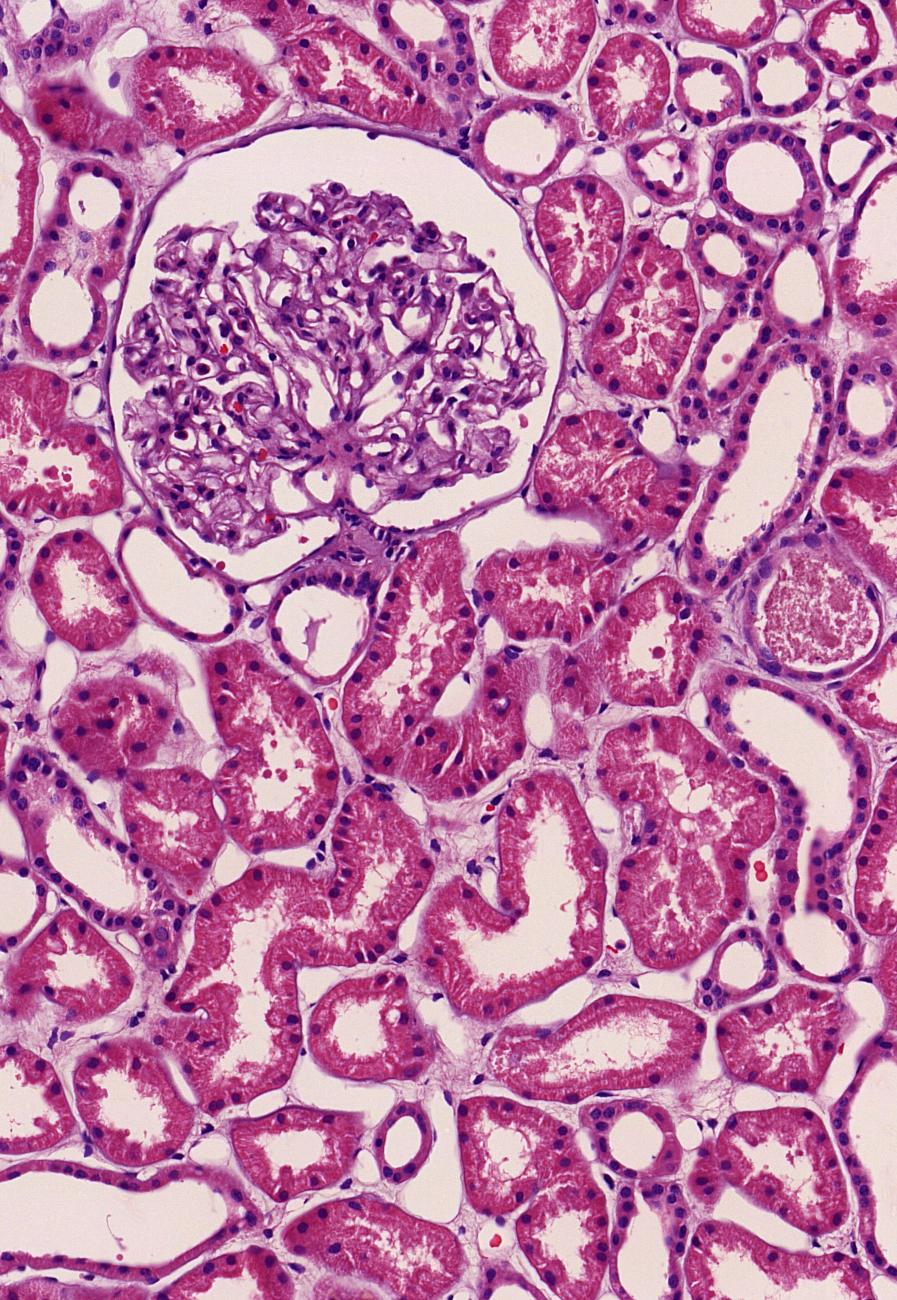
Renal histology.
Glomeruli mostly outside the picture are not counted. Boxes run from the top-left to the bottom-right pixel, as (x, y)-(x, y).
Non-sclerosed glomerulus: (91, 106)-(580, 588)
One non-sclerosed glomerulus.